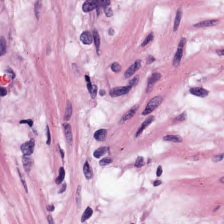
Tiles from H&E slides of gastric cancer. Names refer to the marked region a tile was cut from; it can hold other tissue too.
Region of smooth muscle.
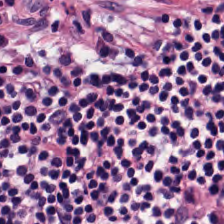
Region of lymphocyte aggregate.
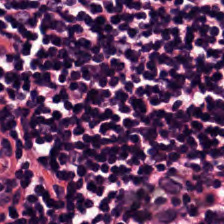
Region of lymphocyte aggregate.
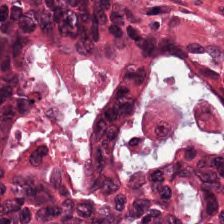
Region of tumor epithelium.
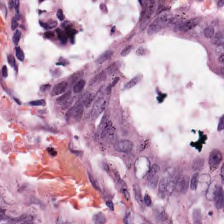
Region of tumor epithelium.
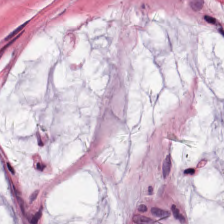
Region of mucin.